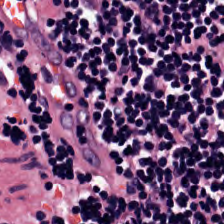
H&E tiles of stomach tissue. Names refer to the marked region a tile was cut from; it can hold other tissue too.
Tissue class: lymphocyte aggregate.
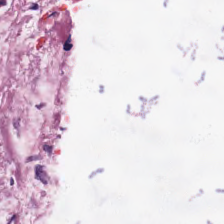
Tissue class: mucus.
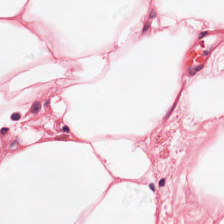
Tissue class: adipose tissue.
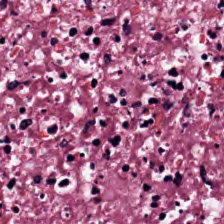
Tissue class: debris.